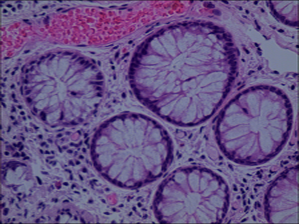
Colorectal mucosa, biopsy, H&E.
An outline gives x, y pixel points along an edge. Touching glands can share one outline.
Glands:
66,51 50,52 34,60 21,87 31,112 51,126 84,117 99,104 100,72 82,57
139,113 106,120 96,131 90,151 95,167 108,181 131,189 154,180 172,160 171,140 165,129
211,22 171,25 135,49 129,68 134,94 171,123 205,121 227,94 235,69 231,35
159,185 154,199 159,223 220,223 224,218 227,186 209,169 182,167
276,87 249,87 220,111 216,141 229,159 260,164 280,150 292,112 284,93
298,165 284,170 265,194 264,213 268,223 298,223
266,0 272,15 276,19 287,25 298,25 298,0
Findings: benign colorectal glands without dysplasia.